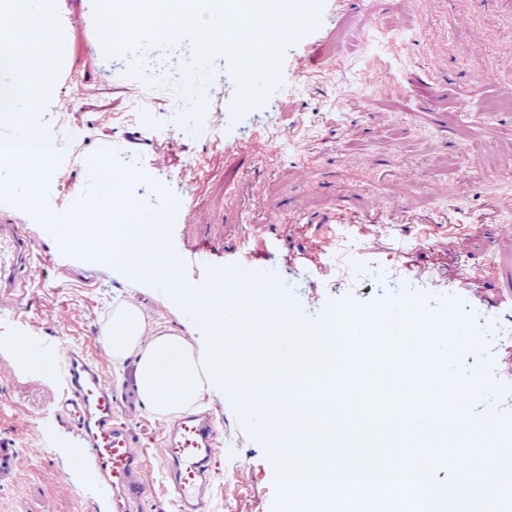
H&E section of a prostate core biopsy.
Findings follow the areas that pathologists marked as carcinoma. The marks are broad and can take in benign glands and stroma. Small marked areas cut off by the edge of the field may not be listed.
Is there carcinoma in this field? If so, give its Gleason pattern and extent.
Benign prostatic tissue; no carcinoma.